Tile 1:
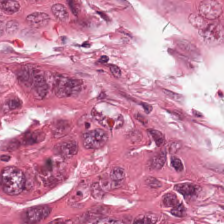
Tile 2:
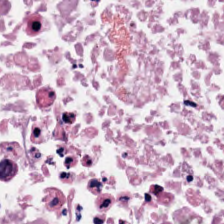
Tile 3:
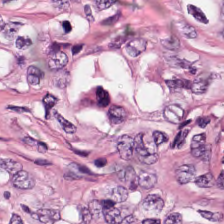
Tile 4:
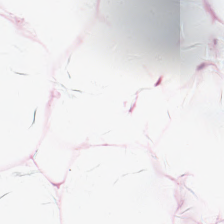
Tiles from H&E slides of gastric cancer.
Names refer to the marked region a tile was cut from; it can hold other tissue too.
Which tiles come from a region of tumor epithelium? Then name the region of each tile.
Tiles 1 and 3.
Tile 1: tumor epithelium.
Tile 2: debris.
Tile 3: tumor epithelium.
Tile 4: adipose tissue.